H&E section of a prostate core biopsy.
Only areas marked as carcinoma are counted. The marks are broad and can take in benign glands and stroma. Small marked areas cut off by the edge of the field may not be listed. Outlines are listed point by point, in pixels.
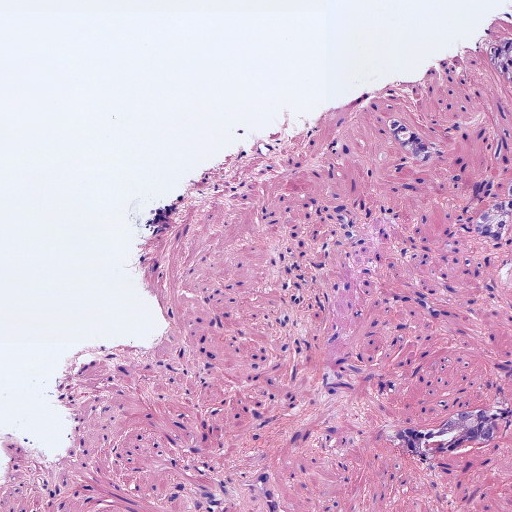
Adenocarcinoma of the prostate, Gleason pattern 3 in under 5% of the tissue.
Pattern 3:
511,43 508,47 501,48 501,61 489,72 489,79 477,90 477,120 482,130 489,137 489,162 509,203 511,203